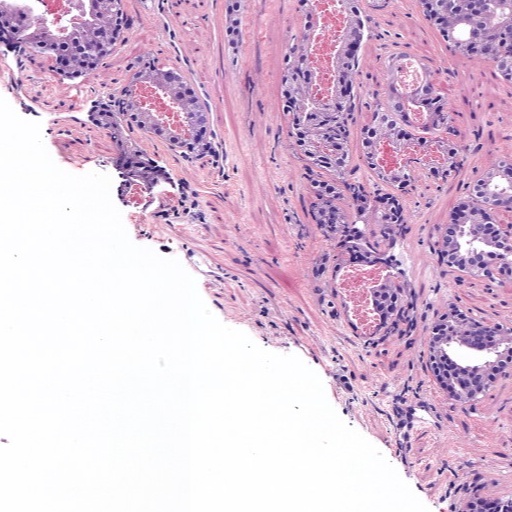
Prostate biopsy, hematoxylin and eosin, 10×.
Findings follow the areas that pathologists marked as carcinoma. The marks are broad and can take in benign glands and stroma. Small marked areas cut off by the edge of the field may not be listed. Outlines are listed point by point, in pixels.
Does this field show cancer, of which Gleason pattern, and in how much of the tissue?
Yes: adenocarcinoma of the prostate, Gleason patterns 4 and 3.
Pattern 4 in about 15% and pattern 3 in under 5% of the tissue.
Pattern 4:
293,0 295,27 274,76 277,116 300,161 343,182 351,164 344,123 362,53 362,16 355,0
414,1 425,36 444,55 459,62 495,62 498,89 511,96 511,0
499,159 472,177 467,194 445,209 438,250 447,268 507,291 511,283 511,162
Pattern 3:
448,298 423,332 423,365 440,396 469,407 511,373 511,326 473,325 463,307